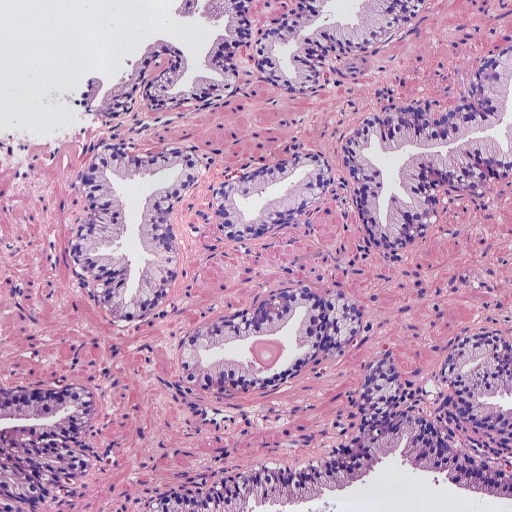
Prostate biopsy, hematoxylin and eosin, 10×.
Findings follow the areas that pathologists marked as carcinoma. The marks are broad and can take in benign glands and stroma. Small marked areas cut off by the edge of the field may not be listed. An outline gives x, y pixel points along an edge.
No carcinoma. Benign prostate.